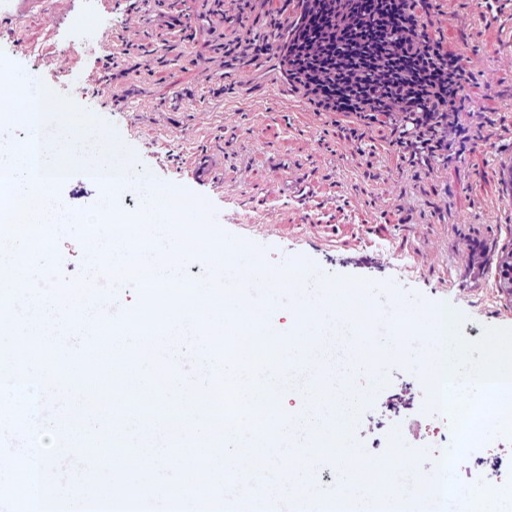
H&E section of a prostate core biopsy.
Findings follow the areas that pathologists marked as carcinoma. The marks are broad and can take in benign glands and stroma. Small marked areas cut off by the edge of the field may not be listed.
Prostatic adenocarcinoma, Gleason pattern 4 in under 5% of the tissue.